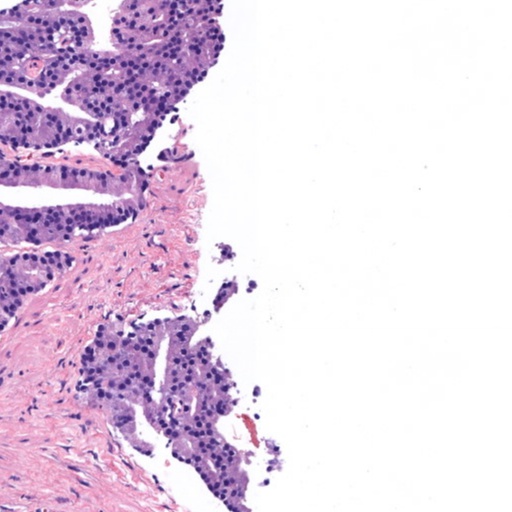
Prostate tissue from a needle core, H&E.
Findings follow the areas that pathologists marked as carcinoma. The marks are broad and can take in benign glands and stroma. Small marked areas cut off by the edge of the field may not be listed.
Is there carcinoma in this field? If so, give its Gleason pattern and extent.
Yes: adenocarcinoma, Gleason pattern 4.
Pattern 4 in about 40% of the tissue.